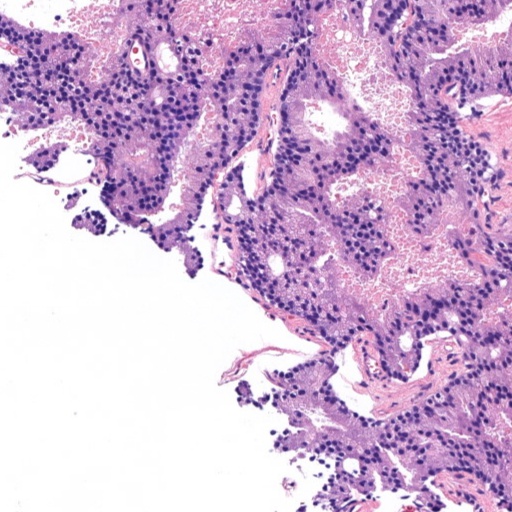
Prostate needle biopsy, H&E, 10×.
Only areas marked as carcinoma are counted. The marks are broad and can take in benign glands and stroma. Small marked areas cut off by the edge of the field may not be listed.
Diagnosis: adenocarcinoma
Gleason pattern 4: about 85% of the tissue
Cribriform pattern: absent.